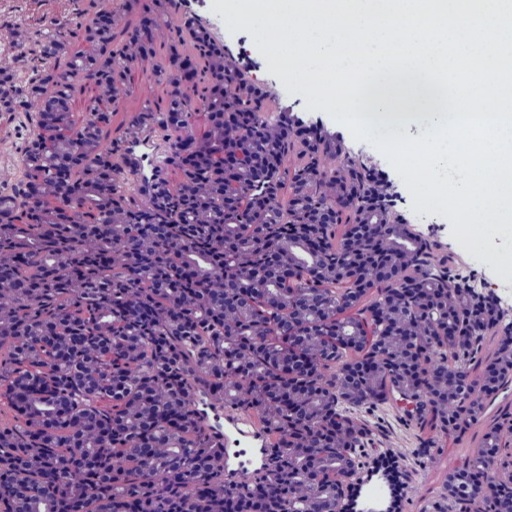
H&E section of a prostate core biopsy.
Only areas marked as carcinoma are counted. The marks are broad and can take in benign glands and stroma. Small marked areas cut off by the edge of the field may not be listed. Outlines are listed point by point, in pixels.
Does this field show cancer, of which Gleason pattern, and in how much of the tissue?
Yes: adenocarcinoma of the prostate, Gleason patterns 4 and 5.
Pattern 4 in about 75% and pattern 5 in about 15% of the tissue.
Cribriform pattern: absent.
Pattern 4:
(511, 316) (309, 119) (226, 224) (178, 165) (138, 197) (27, 186) (0, 209) (0, 511) (337, 511) (376, 446) (429, 459) (511, 392)
(511, 411) (454, 461) (429, 511) (511, 511)
Pattern 5:
(64, 0) (0, 0) (0, 178) (33, 119) (63, 31)
(74, 0) (77, 46) (58, 80) (84, 117) (59, 153) (63, 170) (115, 171) (136, 182) (161, 148) (181, 142) (207, 169) (215, 195) (235, 198) (229, 205) (257, 178) (259, 152) (240, 119) (255, 92) (216, 30) (188, 0)